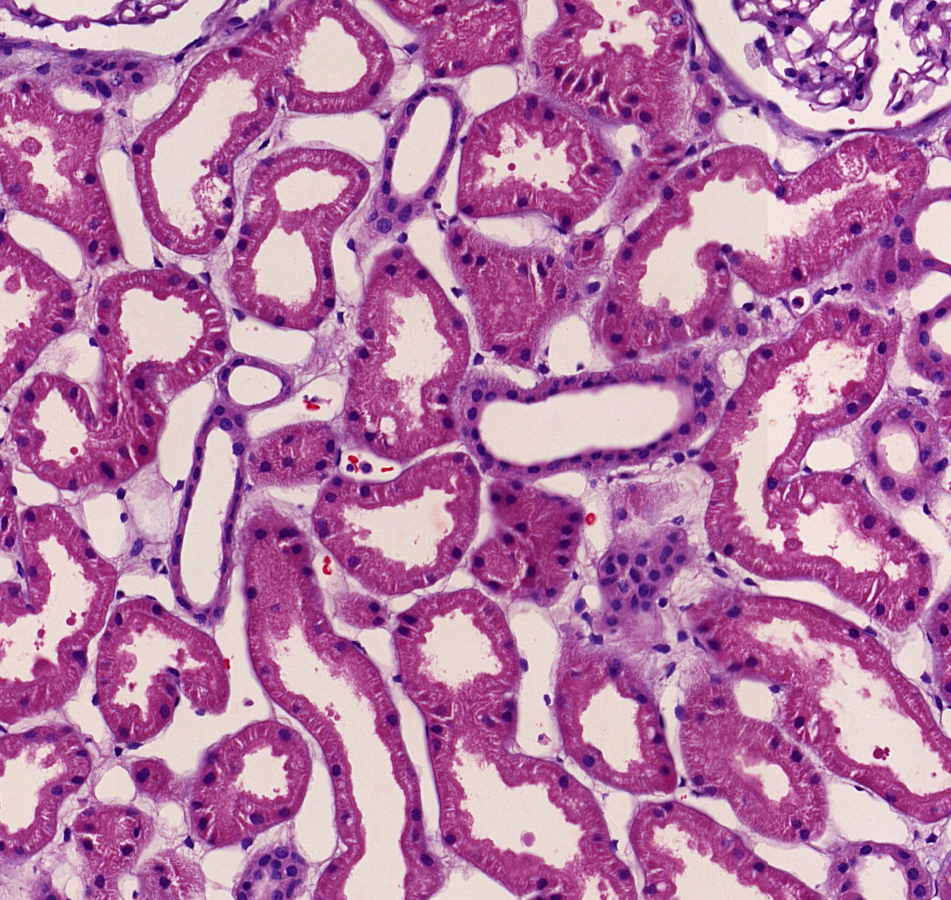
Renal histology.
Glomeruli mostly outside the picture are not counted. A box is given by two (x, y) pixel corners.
Normal glomerulus: (646, 0)-(950, 147) (cut by the edge)
One normal glomerulus.